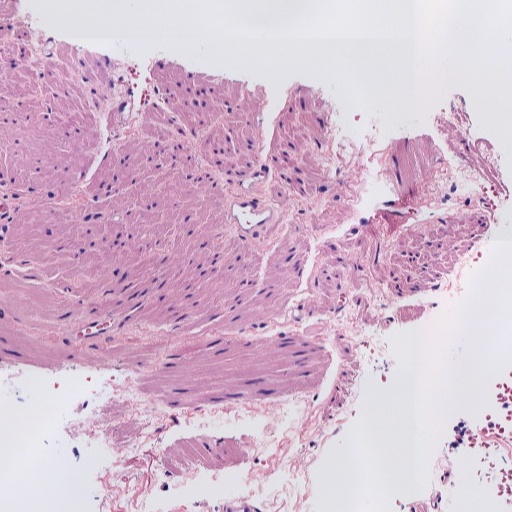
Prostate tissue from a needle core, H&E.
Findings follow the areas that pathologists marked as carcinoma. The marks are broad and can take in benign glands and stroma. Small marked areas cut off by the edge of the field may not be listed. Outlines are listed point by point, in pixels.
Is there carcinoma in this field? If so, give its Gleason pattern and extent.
No carcinoma. Benign prostate.